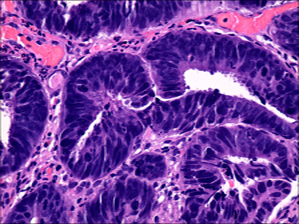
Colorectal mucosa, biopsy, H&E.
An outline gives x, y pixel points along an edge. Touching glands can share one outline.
Impression: colorectal adenocarcinoma.
Tumor:
(2, 51) (0, 176) (23, 169) (40, 143) (48, 113) (47, 100) (41, 92) (39, 77) (21, 57) (14, 57)
(65, 205) (52, 186) (39, 183) (32, 192) (17, 201) (4, 223) (67, 223)
(12, 0) (35, 27) (83, 41) (101, 31) (119, 33) (126, 24) (163, 25) (189, 7) (189, 0)
(70, 72) (54, 158) (73, 177) (115, 168) (147, 126) (206, 131) (187, 138) (182, 167) (187, 223) (266, 223) (289, 193) (298, 159) (269, 133) (298, 139) (298, 78) (258, 43) (172, 31) (147, 46) (147, 72) (115, 49)
(155, 191) (152, 186) (127, 179) (124, 175) (102, 188) (78, 214) (78, 223) (142, 223) (156, 206) (153, 201)
(133, 160) (136, 167) (136, 173) (149, 179) (162, 175) (164, 157) (162, 155) (146, 152) (144, 155) (138, 156)
(297, 7) (275, 16) (272, 19) (267, 32) (276, 44) (291, 50) (298, 56)